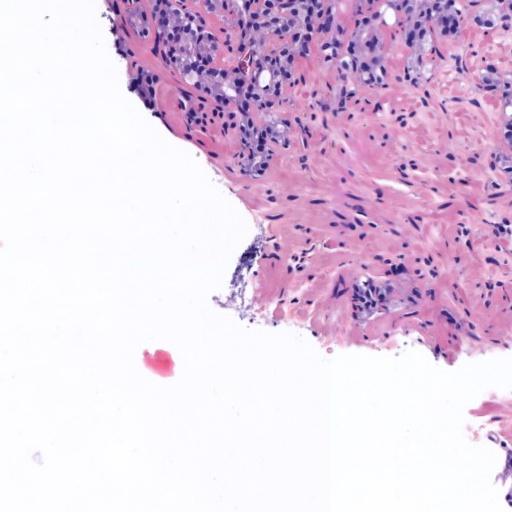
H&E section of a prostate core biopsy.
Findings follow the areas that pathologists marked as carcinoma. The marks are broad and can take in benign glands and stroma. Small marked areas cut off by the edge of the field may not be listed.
Diagnosis: adenocarcinoma
Gleason pattern 4: about 40% of the tissue